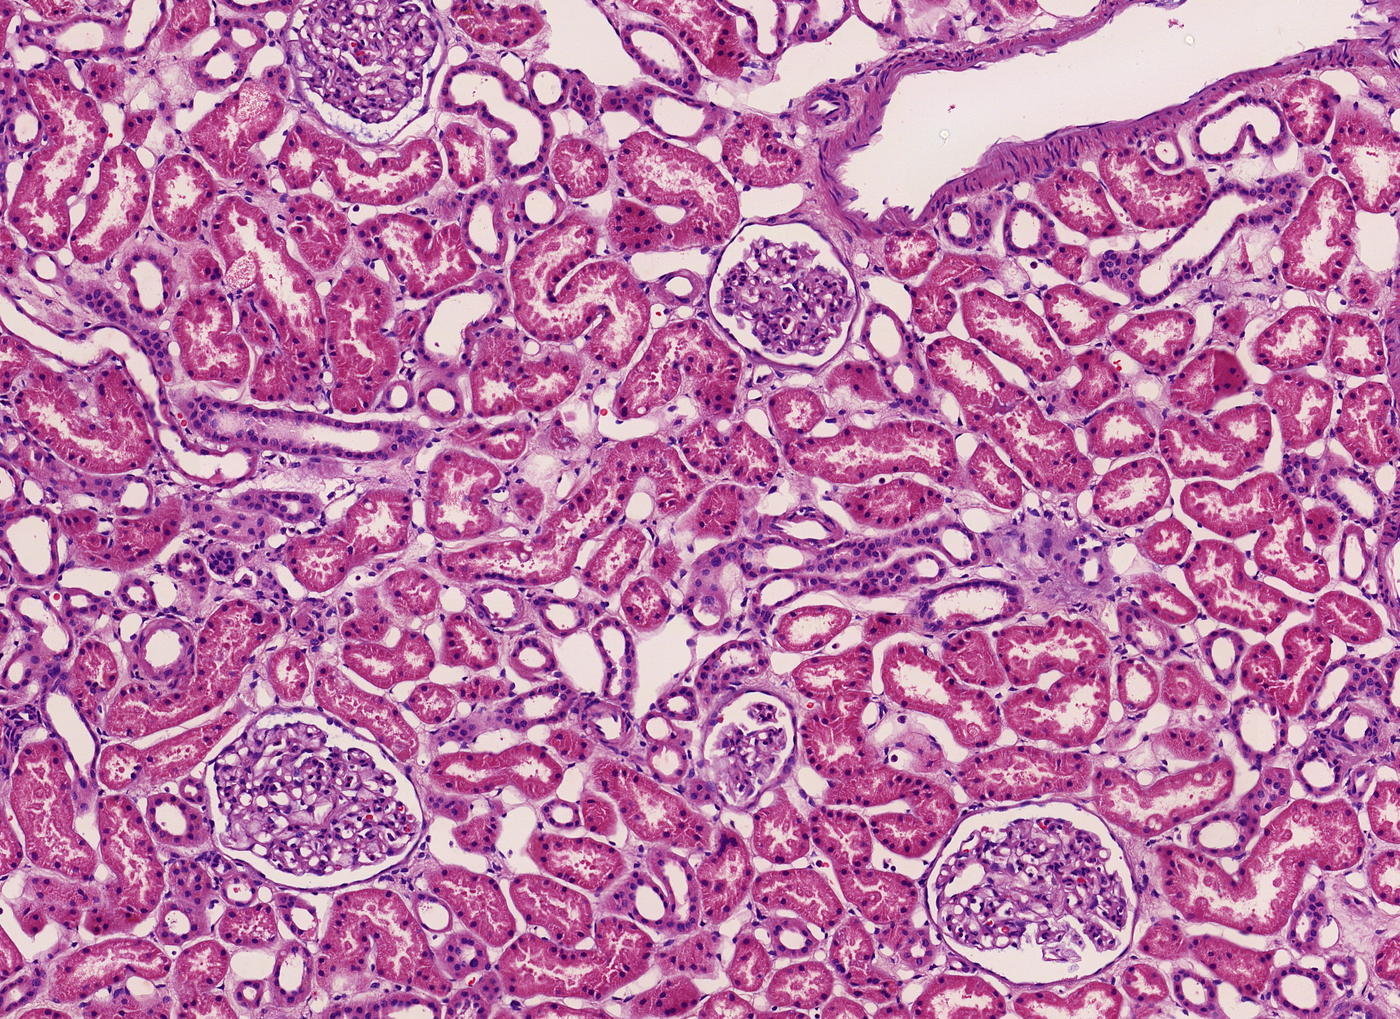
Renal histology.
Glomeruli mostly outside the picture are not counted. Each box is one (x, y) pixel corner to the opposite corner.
Normal glomerulus: (204, 703) to (432, 903)
Normal glomerulus: (286, 0) to (445, 146) (cut by the edge)
Normal glomerulus: (702, 685) to (799, 805)
Normal glomerulus: (707, 221) to (863, 375)
Normal glomerulus: (924, 792) to (1144, 986)
5 glomeruli, none sclerosed.